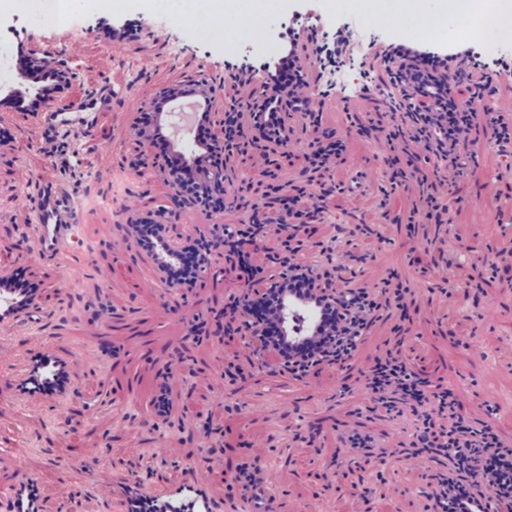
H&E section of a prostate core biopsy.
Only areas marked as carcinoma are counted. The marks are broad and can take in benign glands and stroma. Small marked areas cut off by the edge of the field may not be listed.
Benign prostatic tissue; no carcinoma.